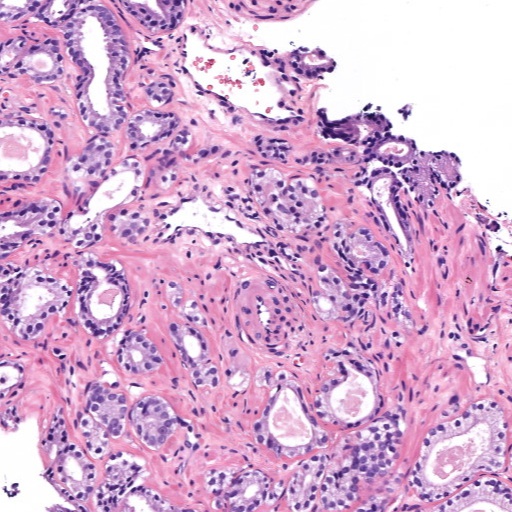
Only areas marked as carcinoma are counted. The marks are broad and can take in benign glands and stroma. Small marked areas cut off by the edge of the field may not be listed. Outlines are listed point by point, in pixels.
Prostate biopsy, hematoxylin and eosin, 10×.
Diagnosis: adenocarcinoma
Gleason pattern 3: about 25% of the tissue
Pattern 3:
(0, 0) (0, 76) (22, 73) (36, 86) (55, 85) (63, 75) (64, 26) (80, 120) (119, 153) (67, 213) (62, 196) (41, 180) (55, 156) (55, 125) (31, 109) (0, 115) (0, 261) (16, 254) (31, 235) (58, 228) (75, 261) (72, 316) (85, 333) (112, 341) (131, 372) (162, 375) (171, 361) (184, 368) (207, 361) (214, 352) (209, 336) (168, 314) (151, 285) (114, 257) (106, 241) (109, 219) (150, 192) (149, 158) (184, 124) (183, 115) (165, 106) (134, 101) (128, 87) (133, 44) (183, 27) (190, 0) (96, 0) (85, 7) (85, 0)
(371, 355) (351, 342) (326, 346) (321, 355) (324, 371) (313, 389) (288, 372) (272, 371) (263, 362) (257, 365) (254, 380) (264, 394) (264, 407) (250, 423) (248, 436) (258, 449) (275, 455) (277, 462) (267, 470) (245, 467) (227, 478) (225, 511) (260, 511) (279, 502) (286, 489) (280, 478) (286, 466) (363, 425) (353, 427) (377, 381) (381, 389) (381, 368)
(503, 403) (491, 395) (478, 397) (419, 437) (403, 476) (412, 502) (405, 511) (511, 511) (510, 429)